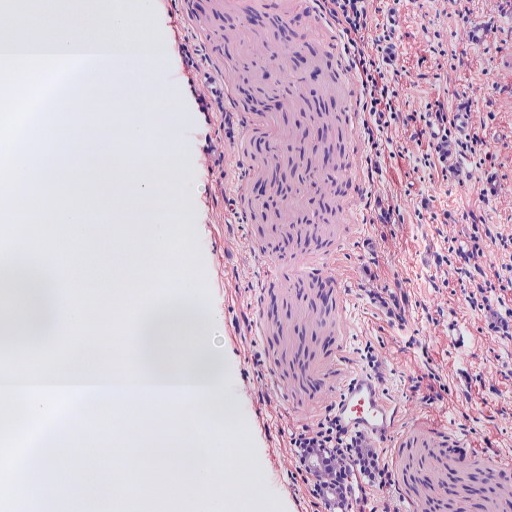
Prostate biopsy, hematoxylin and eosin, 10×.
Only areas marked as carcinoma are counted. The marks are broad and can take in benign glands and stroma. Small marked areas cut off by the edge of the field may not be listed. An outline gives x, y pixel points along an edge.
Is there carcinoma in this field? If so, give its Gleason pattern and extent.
Yes: prostatic adenocarcinoma, Gleason patterns 5 and 3.
Pattern 5 in about 25% and pattern 3 in under 5% of the tissue.
Pattern 5:
381,442 376,448 372,439 352,433 345,441 345,452 342,454 327,446 315,447 313,461 319,471 315,492 324,511 357,508 358,505 349,493 350,475 354,465 364,474 367,488 373,493 379,492 382,487
490,81 482,97 456,90 446,106 428,100 422,109 425,141 450,180 442,194 424,193 417,202 433,235 449,248 442,256 424,244 417,248 429,301 409,292 398,273 391,273 386,286 380,259 365,238 357,244 355,279 364,305 422,371 409,375 402,404 422,402 418,393 430,378 444,395 427,394 425,405 458,407 487,450 511,468 502,422 511,415 511,83
Pattern 3:
443,0 447,8 458,15 458,29 473,46 482,46 496,21 511,24 511,0 501,0 501,8 497,14 492,8 493,0